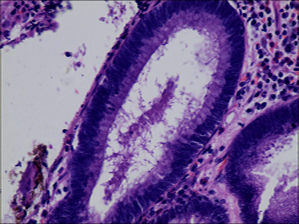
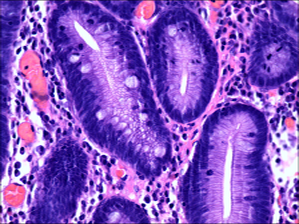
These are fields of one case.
Colorectal biopsy, H&E, 400×.
Impression: low-grade dysplasia (intraepithelial neoplasia).